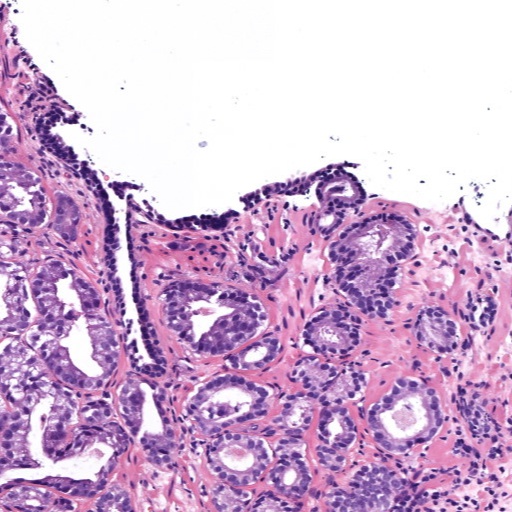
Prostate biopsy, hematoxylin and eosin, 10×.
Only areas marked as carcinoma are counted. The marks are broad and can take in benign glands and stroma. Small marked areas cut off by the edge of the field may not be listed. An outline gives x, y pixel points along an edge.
Diagnosis: adenocarcinoma of the prostate
Gleason pattern 3: about 55% of the tissue
Pattern 3:
(0, 85) (0, 511) (147, 511) (148, 500) (182, 485) (184, 463) (199, 452) (217, 483) (253, 498) (253, 511) (305, 511) (318, 480) (347, 474) (355, 452) (392, 462) (447, 429) (444, 402) (419, 371) (359, 417) (294, 379) (293, 363) (305, 354) (364, 351) (396, 312) (420, 248) (415, 221) (367, 213) (359, 171) (338, 170) (315, 192) (305, 232) (330, 250) (311, 288) (265, 302) (241, 284) (159, 277) (151, 308) (173, 374) (136, 378) (96, 283) (98, 232) (75, 199) (51, 188) (40, 137) (14, 135)